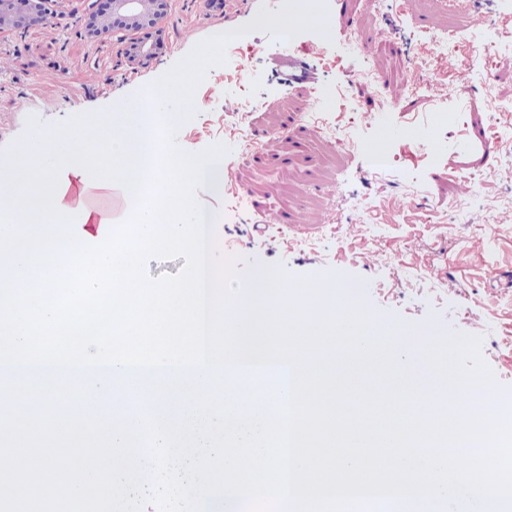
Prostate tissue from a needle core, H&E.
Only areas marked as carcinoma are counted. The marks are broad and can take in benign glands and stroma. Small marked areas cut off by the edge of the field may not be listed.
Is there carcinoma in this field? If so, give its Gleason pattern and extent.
Yes: prostatic adenocarcinoma, Gleason pattern 4.
Pattern 4 in about 10% of the tissue.